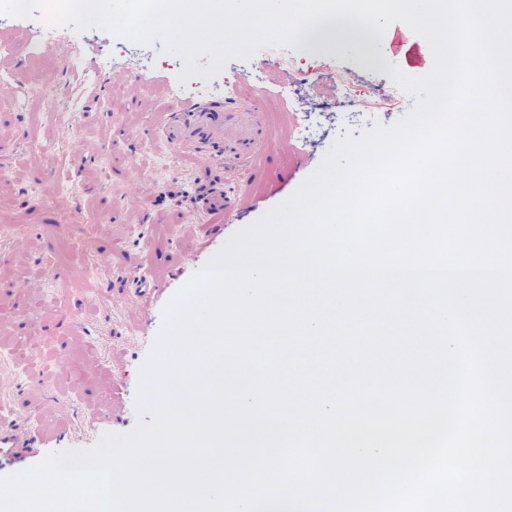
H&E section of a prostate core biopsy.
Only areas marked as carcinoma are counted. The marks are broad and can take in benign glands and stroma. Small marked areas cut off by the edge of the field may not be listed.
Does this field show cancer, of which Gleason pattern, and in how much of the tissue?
Benign prostatic tissue; no carcinoma.